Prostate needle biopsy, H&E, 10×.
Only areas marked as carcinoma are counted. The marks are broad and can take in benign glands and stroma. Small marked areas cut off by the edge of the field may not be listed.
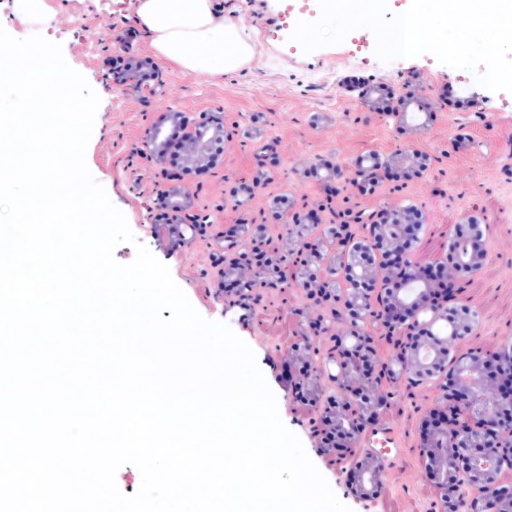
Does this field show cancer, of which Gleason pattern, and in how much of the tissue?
Yes: prostatic adenocarcinoma, Gleason pattern 4.
Pattern 4 in about 70% of the tissue.